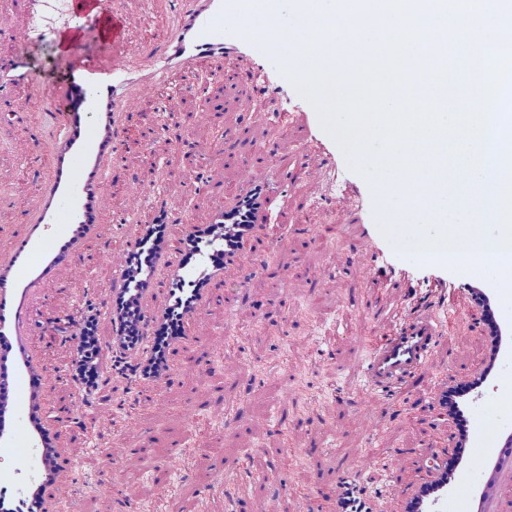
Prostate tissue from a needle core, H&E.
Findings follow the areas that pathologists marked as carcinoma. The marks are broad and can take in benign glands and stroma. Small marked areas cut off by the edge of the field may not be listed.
Benign prostatic tissue; no carcinoma.